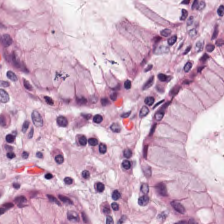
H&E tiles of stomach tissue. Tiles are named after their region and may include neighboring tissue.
Normal mucosa.